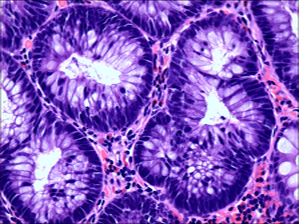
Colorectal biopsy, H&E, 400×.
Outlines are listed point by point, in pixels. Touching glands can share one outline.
Glands:
(47, 0) (0, 0) (0, 46) (6, 47) (11, 44) (19, 46) (22, 34) (32, 31) (42, 23) (46, 14)
(3, 53) (0, 192) (29, 223) (80, 223) (101, 185) (96, 153) (39, 100) (20, 65)
(64, 8) (37, 35) (32, 50) (42, 90) (87, 127) (128, 125) (148, 100) (152, 53) (146, 39) (116, 12)
(97, 223) (178, 223) (175, 217) (164, 212) (152, 198) (143, 195) (141, 190) (112, 200) (101, 212)
(104, 0) (148, 33) (167, 36) (211, 0)
(219, 15) (182, 32) (167, 79) (169, 111) (148, 121) (134, 151) (141, 177) (167, 186) (176, 203) (196, 215) (238, 195) (254, 159) (268, 149) (274, 125) (268, 95) (251, 78) (260, 65) (240, 24)
(252, 0) (255, 20) (273, 57) (279, 79) (298, 101) (298, 2)
(298, 122) (283, 124) (277, 135) (274, 150) (278, 193) (286, 206) (296, 210) (298, 209)
This is low-grade intraepithelial neoplasia.